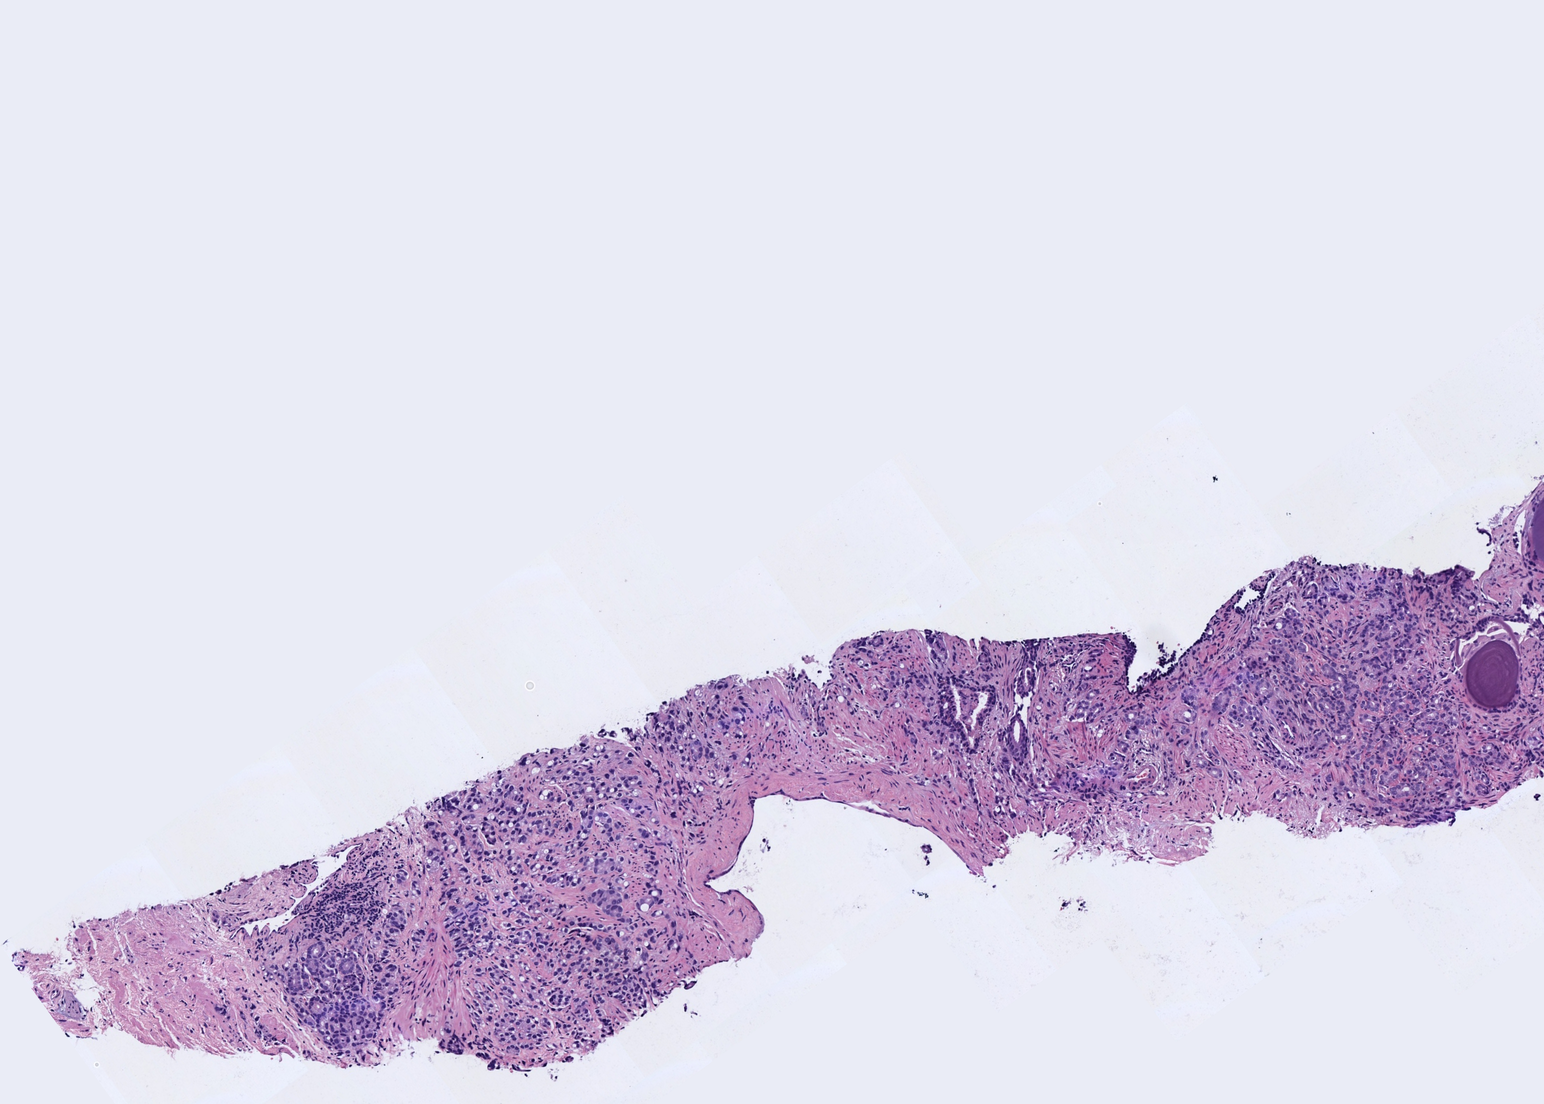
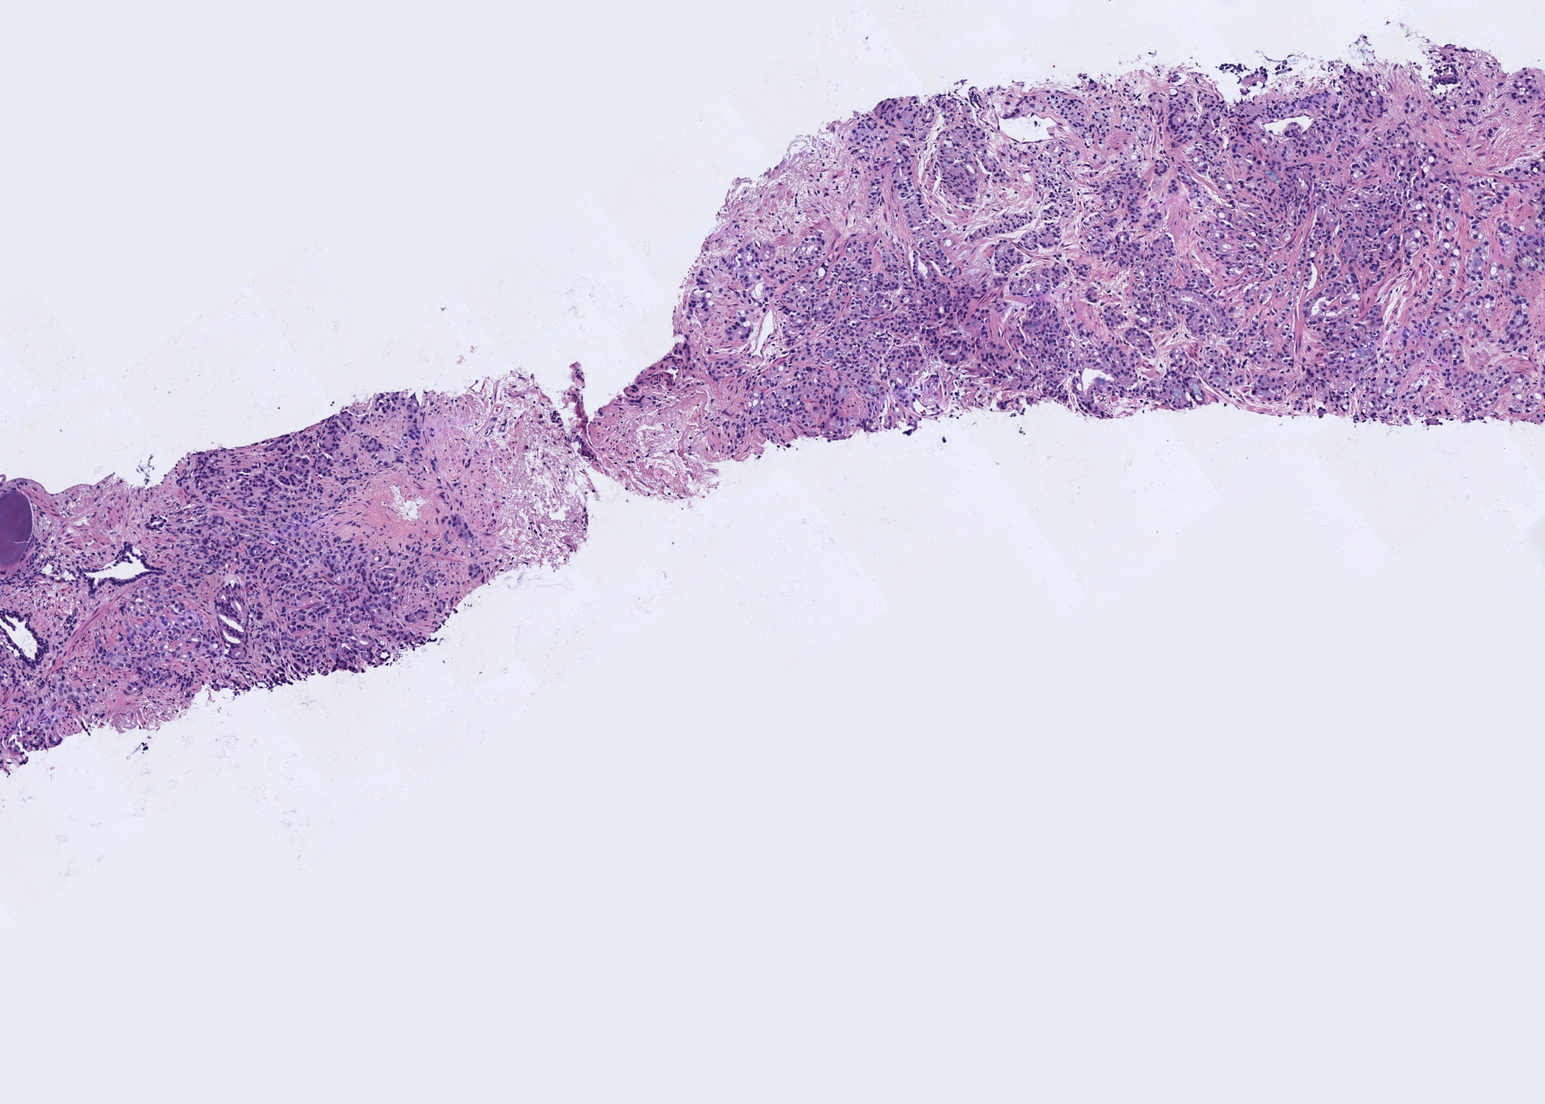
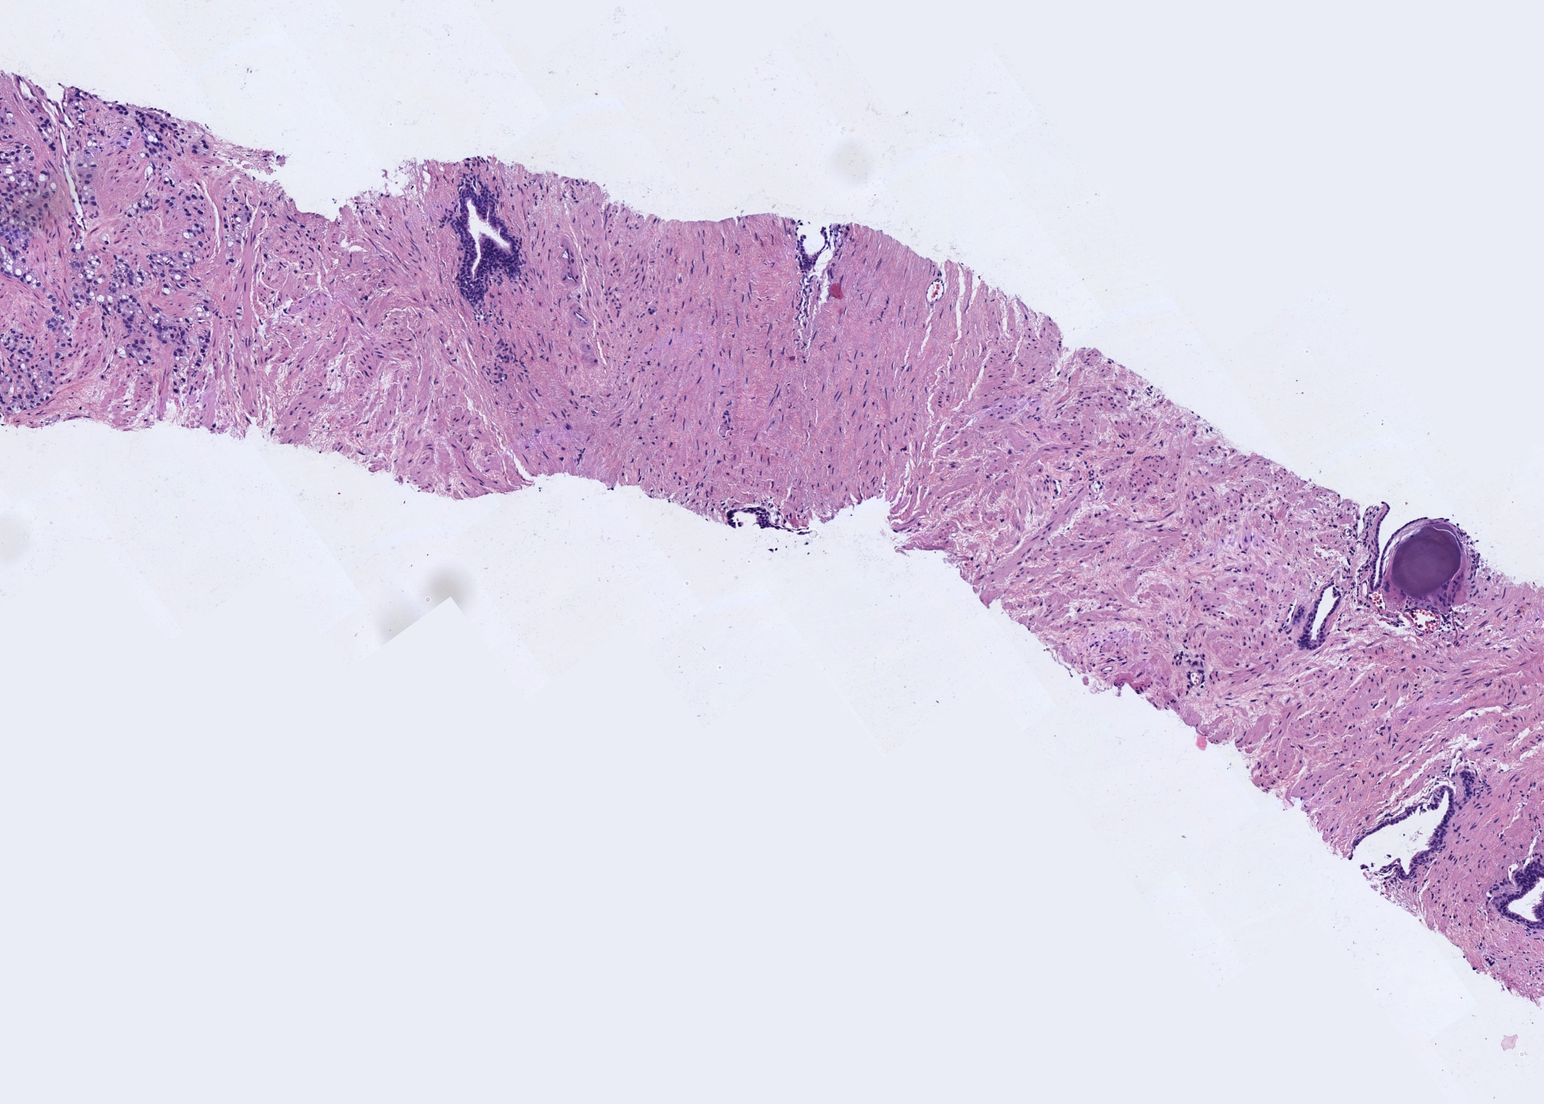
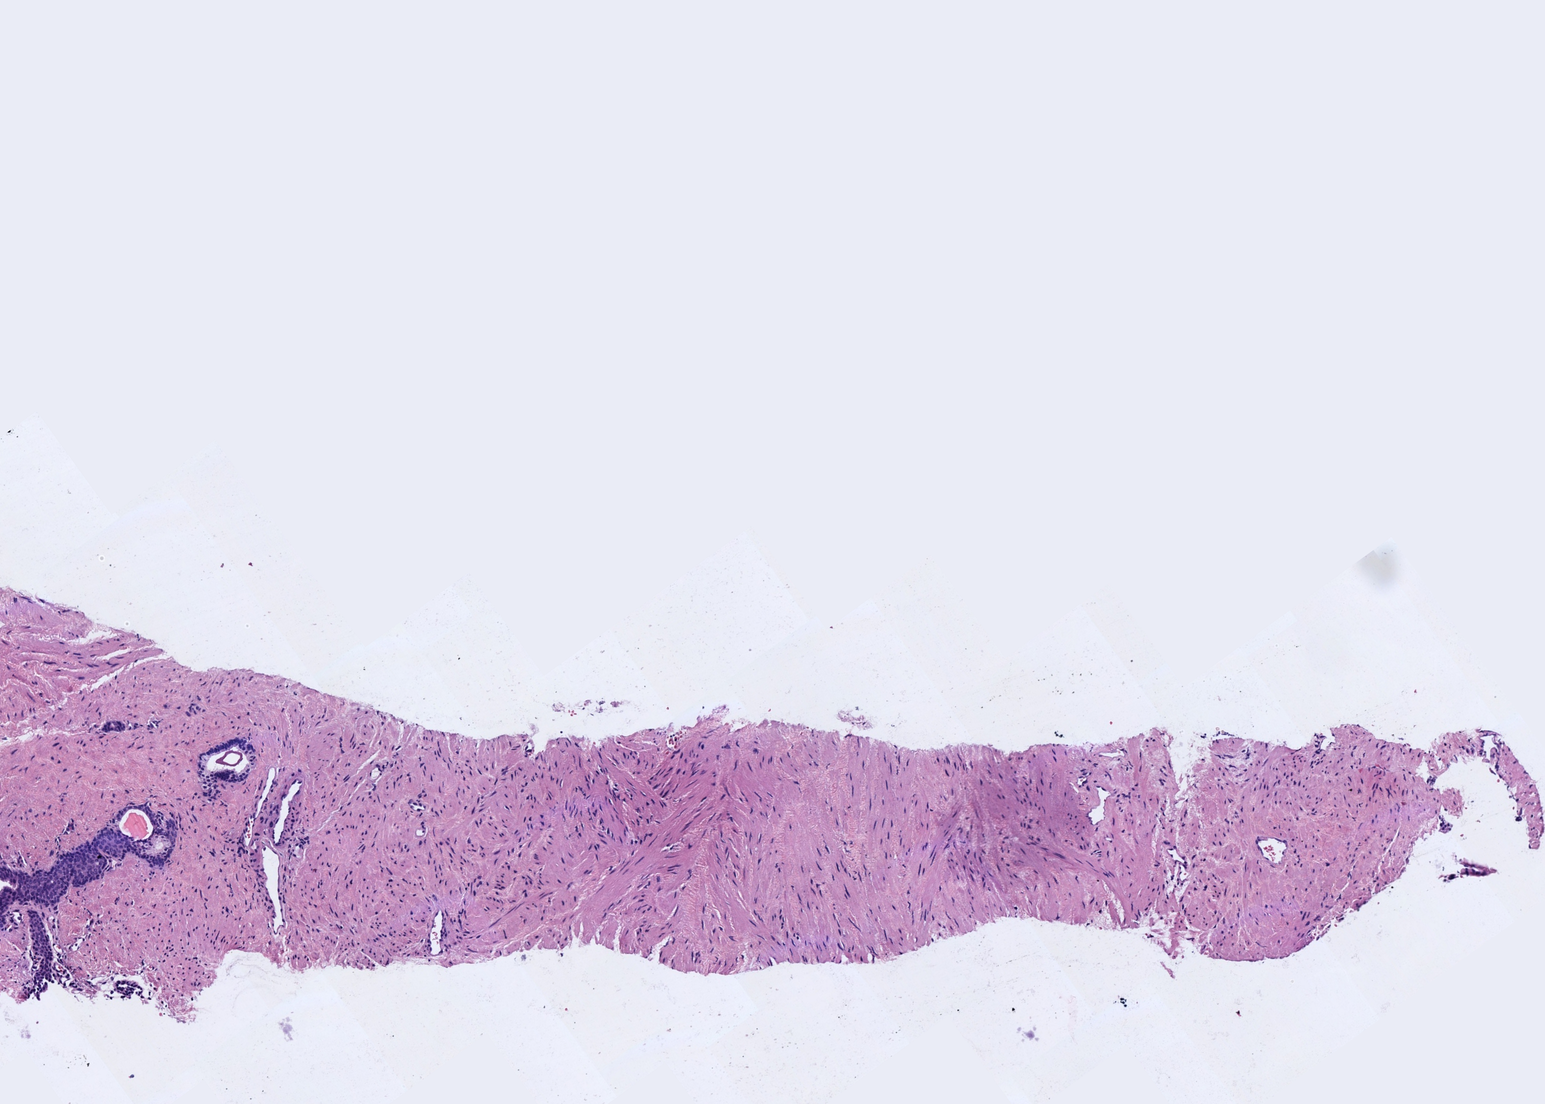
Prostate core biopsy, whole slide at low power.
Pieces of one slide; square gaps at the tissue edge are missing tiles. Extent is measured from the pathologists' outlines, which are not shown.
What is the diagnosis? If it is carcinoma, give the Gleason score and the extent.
Adenocarcinoma, Gleason score 4+5=9, grade group 5.
Carcinoma involves about 30% of the tissue.
Cribriform pattern 4 is present.